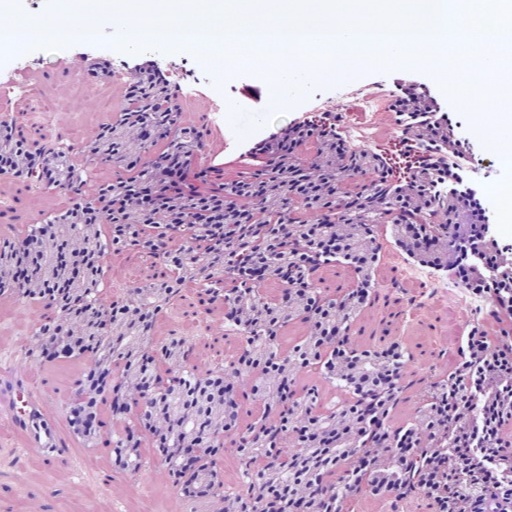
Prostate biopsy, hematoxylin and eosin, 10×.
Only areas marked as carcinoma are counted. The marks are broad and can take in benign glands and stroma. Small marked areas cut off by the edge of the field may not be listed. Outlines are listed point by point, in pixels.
Adenocarcinoma, Gleason pattern 4 in about 70% of the tissue.
No cribriform glands.
Pattern 4:
488,213 447,190 404,206 383,160 330,122 295,126 237,172 200,180 224,132 188,126 129,173 0,235 0,324 16,333 22,372 57,398 69,449 215,511 233,493 229,458 248,410 323,372 390,282 473,262 492,236
511,283 431,343 375,342 277,418 241,511 511,511